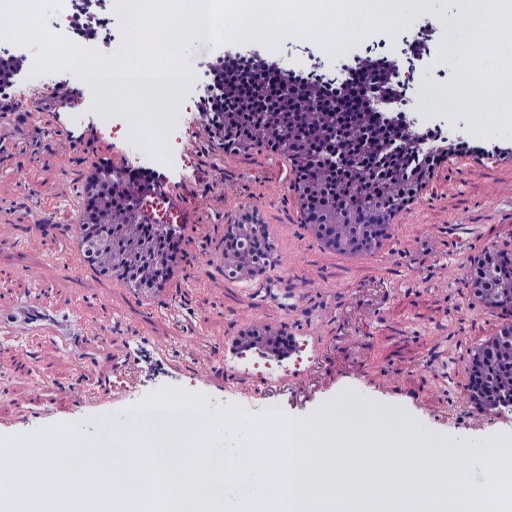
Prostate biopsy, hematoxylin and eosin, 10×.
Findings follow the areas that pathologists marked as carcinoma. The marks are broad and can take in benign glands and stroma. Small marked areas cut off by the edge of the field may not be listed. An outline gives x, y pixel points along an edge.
Diagnosis: prostatic adenocarcinoma
Gleason pattern 5: about 35% of the tissue
Pattern 5:
98,154 78,203 80,270 99,280 119,279 133,300 152,301 172,286 188,259 193,259 222,282 230,295 231,359 246,352 274,357 293,351 298,342 289,331 248,321 236,303 238,280 274,259 273,229 265,213 258,209 241,212 221,245 207,250 182,247 177,243 177,228 186,211 185,181 191,171 165,180
191,103 208,134 194,160 204,150 271,159 294,195 300,232 333,258 378,251 443,156 463,152 416,141 389,114 278,59 226,58 212,65
511,327 484,337 462,359 462,392 469,406 502,423 511,423
511,250 508,257 476,268 469,280 469,301 481,315 511,315